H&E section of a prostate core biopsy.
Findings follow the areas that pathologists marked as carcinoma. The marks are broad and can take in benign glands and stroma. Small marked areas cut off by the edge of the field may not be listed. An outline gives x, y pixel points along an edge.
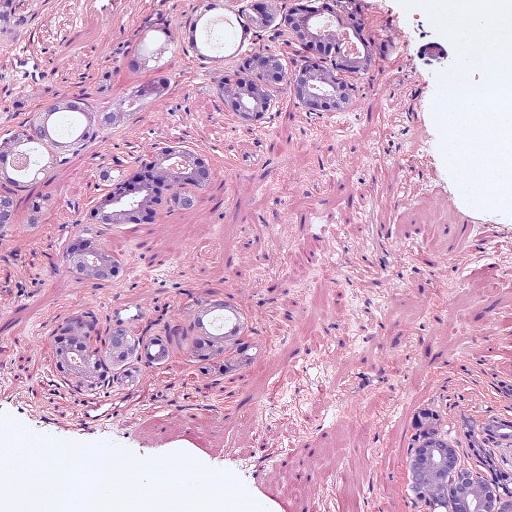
Diagnosis: adenocarcinoma
Gleason pattern 3: under 5% of the tissue
Pattern 3:
400,459 403,482 423,510 511,511 511,498 484,465 435,436 418,440